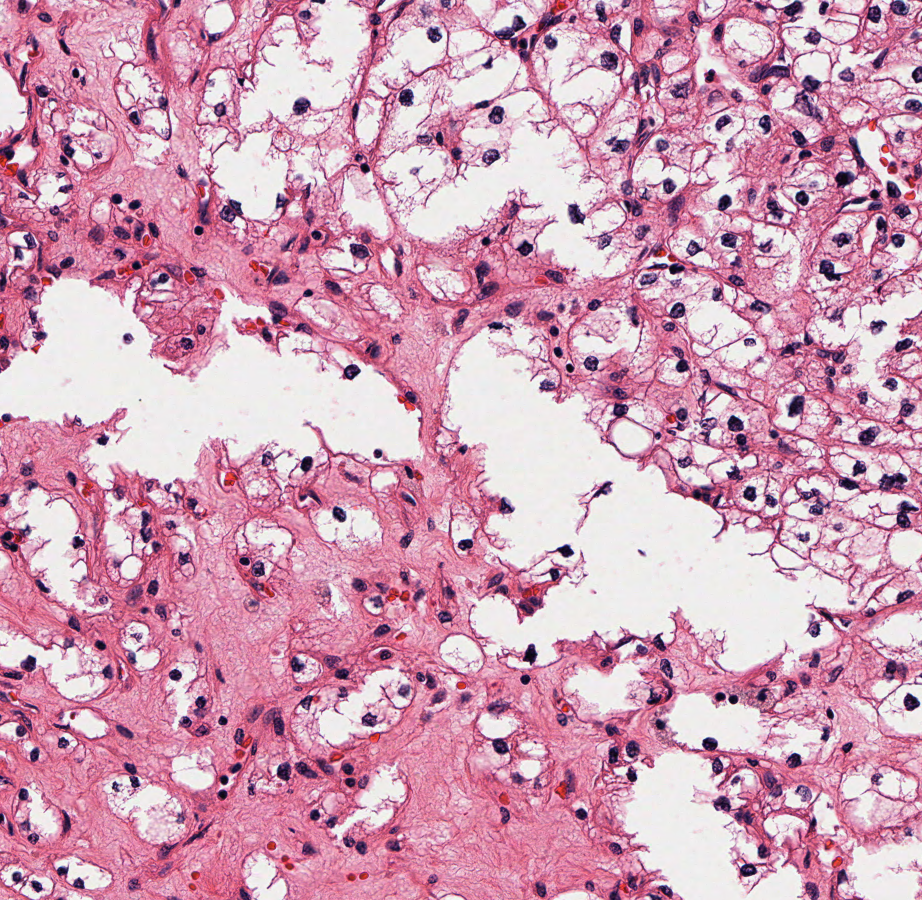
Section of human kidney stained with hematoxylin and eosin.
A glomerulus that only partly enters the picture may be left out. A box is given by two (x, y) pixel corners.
No glomeruli in this field.